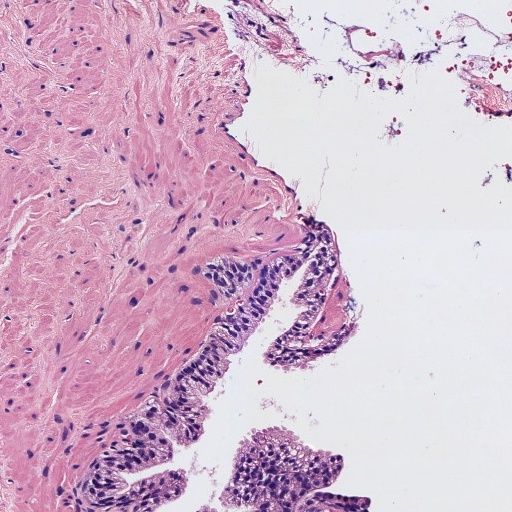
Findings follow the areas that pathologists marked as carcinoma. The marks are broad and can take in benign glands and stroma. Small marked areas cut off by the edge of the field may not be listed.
Prostate needle biopsy, H&E, 10×.
No carcinoma. Benign prostate.